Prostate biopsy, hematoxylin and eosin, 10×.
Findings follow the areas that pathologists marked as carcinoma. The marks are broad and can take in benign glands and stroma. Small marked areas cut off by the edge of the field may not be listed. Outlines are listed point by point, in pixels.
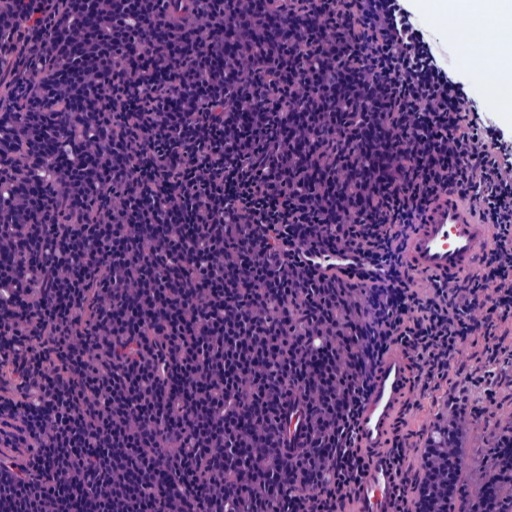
Diagnosis: adenocarcinoma
Gleason pattern 5: about 35% of the tissue
Pattern 5:
382,0 180,0 71,201 67,279 85,330 180,363 254,333 313,222 370,188 403,139 409,79